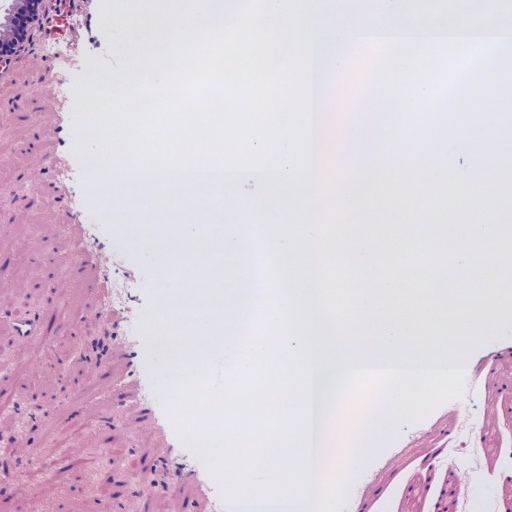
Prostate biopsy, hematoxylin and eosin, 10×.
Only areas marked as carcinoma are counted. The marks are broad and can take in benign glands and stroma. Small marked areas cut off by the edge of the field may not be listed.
Benign prostatic tissue; no carcinoma.